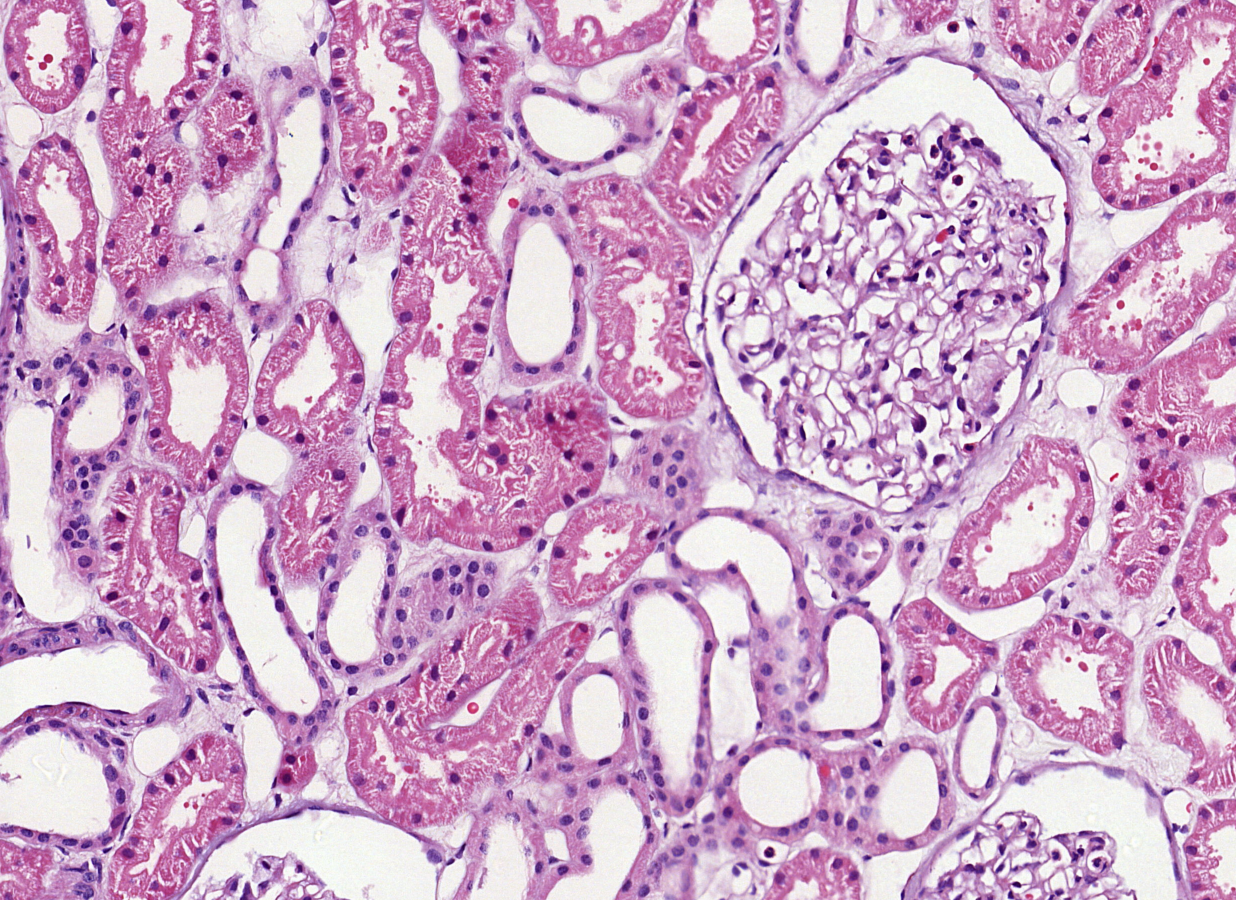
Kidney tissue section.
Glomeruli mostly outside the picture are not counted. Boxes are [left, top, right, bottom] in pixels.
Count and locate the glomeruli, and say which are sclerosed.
2 glomeruli, none sclerotic.
Non-sclerosed:
- [701, 43, 1081, 532]
- [897, 750, 1203, 899] (cut by the edge)